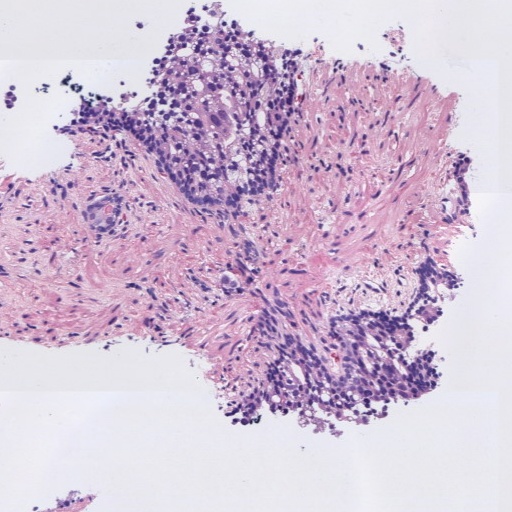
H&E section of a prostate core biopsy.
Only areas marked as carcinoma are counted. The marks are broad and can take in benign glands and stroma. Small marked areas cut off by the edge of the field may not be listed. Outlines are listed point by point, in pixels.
Adenocarcinoma, Gleason pattern 4 in about 35% of the tissue.
There is a cribriform component.
Pattern 4:
75,98 67,120 52,129 67,143 121,138 160,170 185,207 202,215 238,215 239,265 245,276 218,269 216,280 230,293 245,286 257,289 262,310 256,328 272,353 274,368 237,410 230,424 233,428 247,428 265,417 288,412 326,429 348,407 369,398 410,397 432,388 432,394 441,376 437,360 430,353 406,355 402,347 414,322 430,326 435,321 438,303 430,294 456,288 463,279 459,271 447,269 435,255 425,253 415,261 402,295 385,308 328,310 322,317 322,334 335,363 335,376 298,337 291,296 270,288 259,275 258,246 246,212 248,191 272,181 303,77 302,63 270,39 200,15 182,22 164,40 161,52 150,60 146,88 133,106 110,114 92,96